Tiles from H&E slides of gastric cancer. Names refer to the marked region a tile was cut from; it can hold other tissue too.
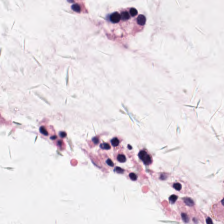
Tissue type: mucin.
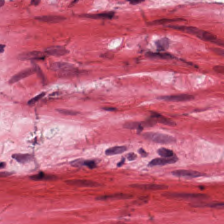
Tissue type: smooth muscle.